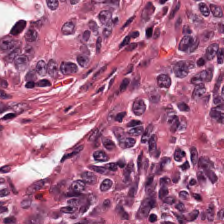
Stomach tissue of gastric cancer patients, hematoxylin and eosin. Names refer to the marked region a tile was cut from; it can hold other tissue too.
Tumor epithelium.
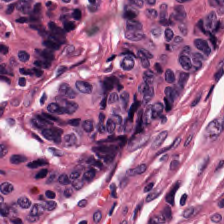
Tumor epithelium.
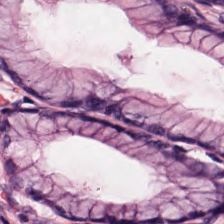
Normal gastric mucosa.
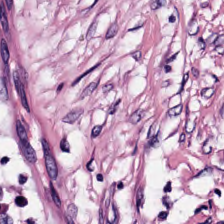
Stroma.
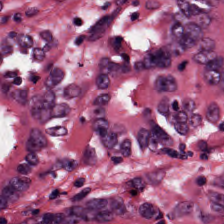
Tumor epithelium.
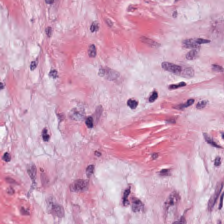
Stroma.
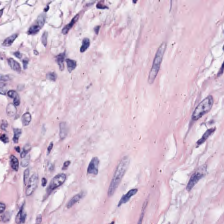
Stroma.
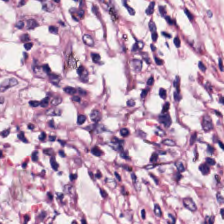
Stroma.